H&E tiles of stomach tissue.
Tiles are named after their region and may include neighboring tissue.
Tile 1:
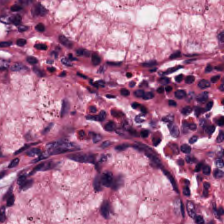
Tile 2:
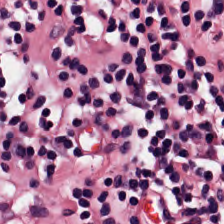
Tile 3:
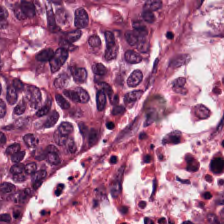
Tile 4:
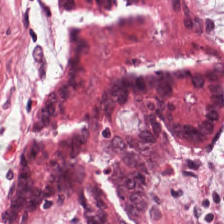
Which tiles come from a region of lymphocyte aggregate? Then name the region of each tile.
Tile 2.
Tile 1: normal gastric mucosa.
Tile 2: lymphocyte aggregate.
Tile 3: tumor epithelium.
Tile 4: tumor epithelium.